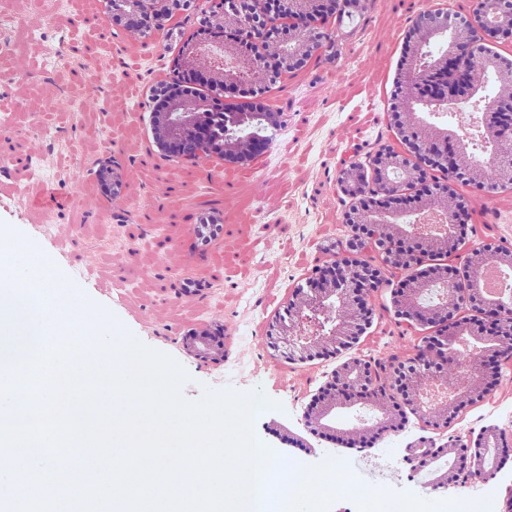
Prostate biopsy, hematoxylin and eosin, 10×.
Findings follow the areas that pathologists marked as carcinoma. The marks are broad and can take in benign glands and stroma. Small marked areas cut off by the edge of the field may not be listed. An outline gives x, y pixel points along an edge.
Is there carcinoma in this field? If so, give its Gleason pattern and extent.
Yes: adenocarcinoma, Gleason pattern 3.
Pattern 3 in about 70% of the tissue.
Pattern 3:
70,0 100,36 164,41 135,106 161,173 314,190 301,256 247,319 259,378 371,476 501,482 511,511 511,0